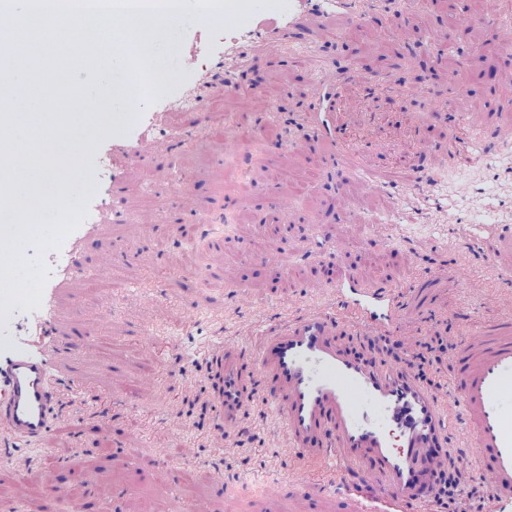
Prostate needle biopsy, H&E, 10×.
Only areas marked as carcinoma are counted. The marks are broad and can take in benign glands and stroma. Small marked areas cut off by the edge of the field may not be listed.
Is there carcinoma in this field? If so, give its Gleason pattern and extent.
Benign prostatic tissue; no carcinoma.